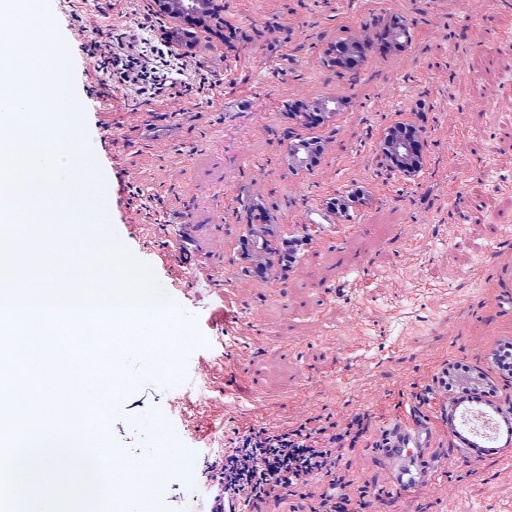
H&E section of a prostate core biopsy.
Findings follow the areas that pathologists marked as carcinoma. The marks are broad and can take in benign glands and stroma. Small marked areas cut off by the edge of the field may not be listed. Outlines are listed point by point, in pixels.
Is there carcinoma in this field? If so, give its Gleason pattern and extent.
Yes: prostatic adenocarcinoma, Gleason pattern 3.
Pattern 3 in about 5% of the tissue.
Pattern 3:
511,215 502,226 498,273 482,315 461,331 434,328 418,352 420,367 442,390 452,419 464,427 511,424